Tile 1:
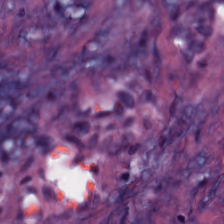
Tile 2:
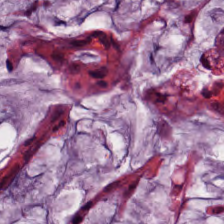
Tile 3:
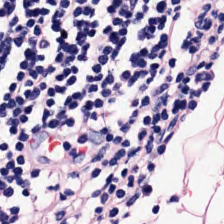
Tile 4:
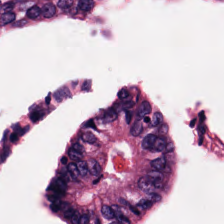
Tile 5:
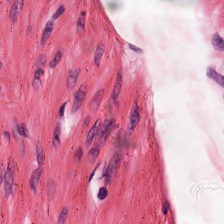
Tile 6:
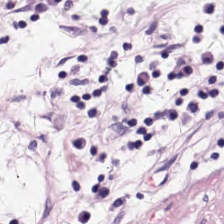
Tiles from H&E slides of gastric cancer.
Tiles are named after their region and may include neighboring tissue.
Tile 1: tumor epithelium.
Tile 2: mucin.
Tile 3: lymphocyte aggregate.
Tile 4: tumor epithelium.
Tile 5: smooth muscle.
Tile 6: stroma.